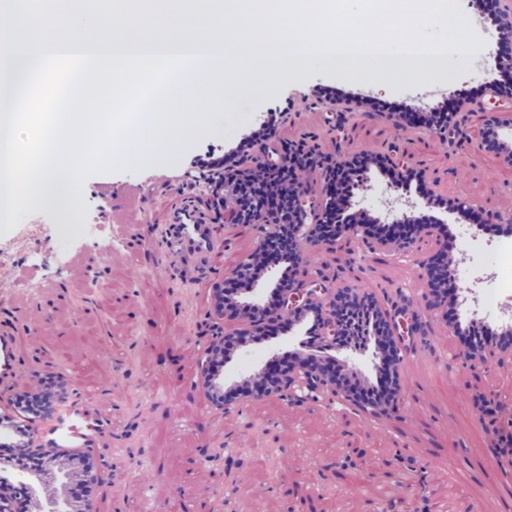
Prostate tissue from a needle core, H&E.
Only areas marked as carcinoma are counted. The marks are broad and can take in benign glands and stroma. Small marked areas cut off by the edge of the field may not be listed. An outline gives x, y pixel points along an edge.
No carcinoma. Benign prostate.